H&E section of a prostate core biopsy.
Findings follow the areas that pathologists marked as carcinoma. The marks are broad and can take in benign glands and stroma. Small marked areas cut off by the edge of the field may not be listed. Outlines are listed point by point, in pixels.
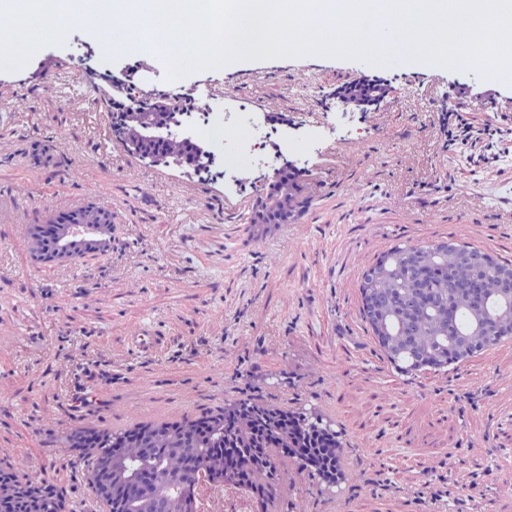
Prostatic adenocarcinoma, Gleason pattern 4 in about 35% of the tissue.
There is a cribriform component.
Pattern 4:
(76, 69) (87, 115) (105, 142) (231, 223) (240, 256) (295, 233) (337, 246) (355, 268) (345, 344) (313, 364) (134, 422) (74, 418) (62, 447) (45, 456) (0, 447) (0, 511) (313, 511) (305, 487) (285, 485) (280, 472) (324, 496) (353, 487) (356, 462) (331, 431) (322, 392) (336, 367) (371, 362) (433, 384) (511, 354) (511, 251) (496, 236) (452, 225) (352, 234) (334, 205) (333, 174) (314, 162) (227, 200) (191, 132) (204, 122) (198, 103) (163, 91) (128, 60)